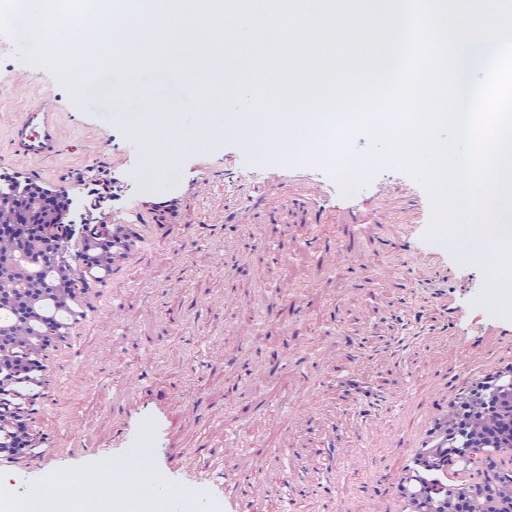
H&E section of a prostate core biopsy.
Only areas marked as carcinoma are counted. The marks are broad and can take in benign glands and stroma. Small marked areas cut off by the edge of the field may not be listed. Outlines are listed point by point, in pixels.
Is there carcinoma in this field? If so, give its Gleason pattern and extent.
Yes: adenocarcinoma, Gleason pattern 4.
Pattern 4 in about 30% of the tissue.
There is a cribriform component.
Pattern 4:
80,151 0,153 0,468 67,453 63,359 84,299 183,237 183,199 114,199 114,173
511,360 466,377 421,426 399,478 400,496 387,511 511,511